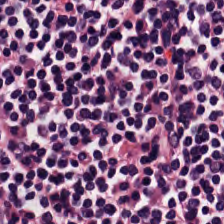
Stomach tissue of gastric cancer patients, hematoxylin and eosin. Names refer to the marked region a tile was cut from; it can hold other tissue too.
Region of lymphocyte aggregate.
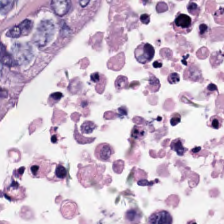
Region of debris.
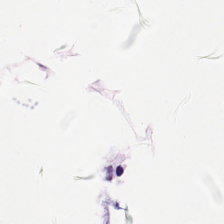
Region of adipose tissue.
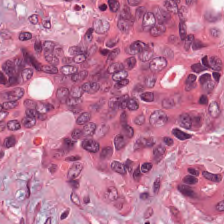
Region of tumor epithelium.